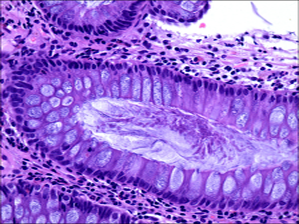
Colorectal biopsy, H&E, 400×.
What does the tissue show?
Normal mucosa.